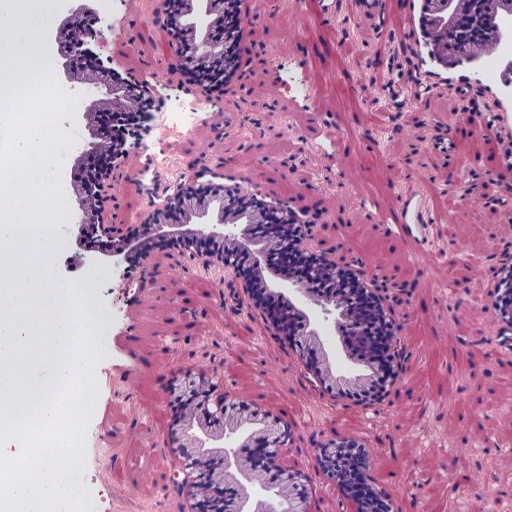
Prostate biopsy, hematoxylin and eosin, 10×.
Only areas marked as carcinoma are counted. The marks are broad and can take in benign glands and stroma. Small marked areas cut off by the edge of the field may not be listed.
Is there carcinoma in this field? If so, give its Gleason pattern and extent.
No carcinoma. Benign prostate.